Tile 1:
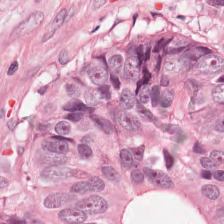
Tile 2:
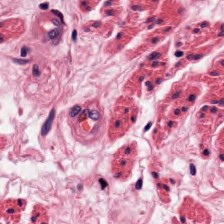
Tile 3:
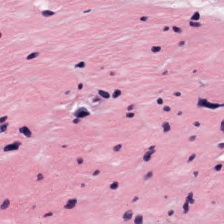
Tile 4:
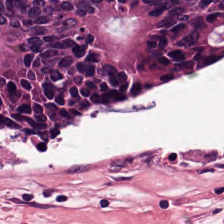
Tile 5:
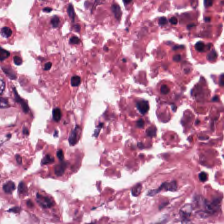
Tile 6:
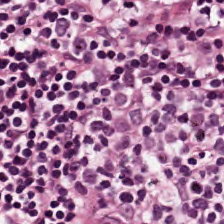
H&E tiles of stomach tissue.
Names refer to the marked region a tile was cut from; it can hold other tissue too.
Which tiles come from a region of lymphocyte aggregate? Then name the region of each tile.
Tile 6.
Tile 1: tumor epithelium.
Tile 2: muscle.
Tile 3: muscle.
Tile 4: tumor epithelium.
Tile 5: debris.
Tile 6: lymphocyte aggregate.